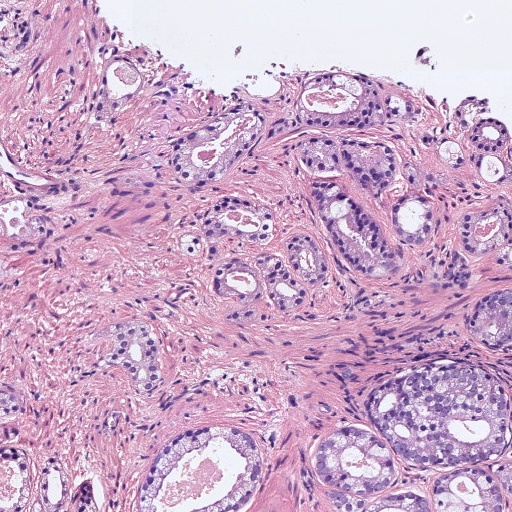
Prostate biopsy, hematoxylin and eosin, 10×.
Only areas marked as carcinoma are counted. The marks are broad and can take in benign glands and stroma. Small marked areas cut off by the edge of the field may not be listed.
Diagnosis: adenocarcinoma of the prostate
Gleason pattern 3: about 25% of the tissue